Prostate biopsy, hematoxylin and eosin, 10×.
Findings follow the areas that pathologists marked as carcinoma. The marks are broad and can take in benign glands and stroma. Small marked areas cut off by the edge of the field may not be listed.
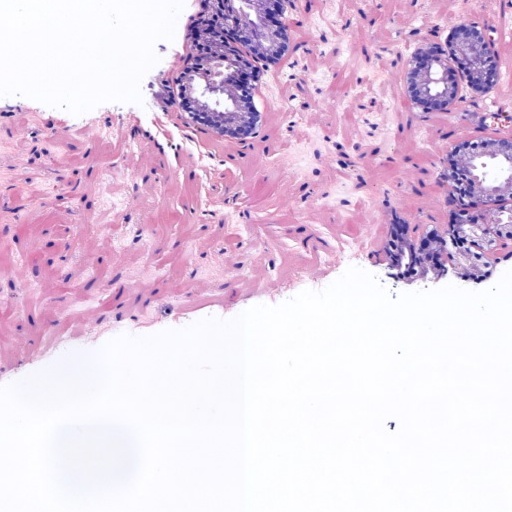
Prostatic adenocarcinoma, Gleason pattern 3 in about 30% of the tissue.